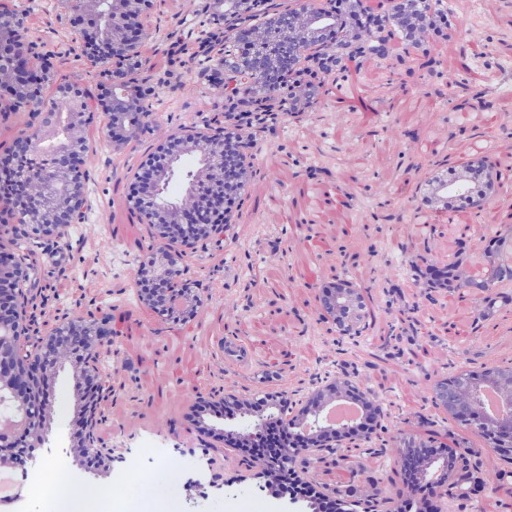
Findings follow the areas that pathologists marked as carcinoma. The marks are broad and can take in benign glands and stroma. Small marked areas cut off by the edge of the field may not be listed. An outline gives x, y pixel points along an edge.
Prostate needle biopsy, H&E, 10×.
Adenocarcinoma, Gleason pattern 3 in about 40% of the tissue.
Pattern 3:
(0, 184) (28, 230) (68, 234) (93, 198) (99, 112) (110, 145) (123, 151) (165, 136) (167, 118) (152, 106) (162, 90) (208, 111) (261, 72) (273, 102) (296, 118) (334, 70) (391, 58) (400, 43) (428, 34) (452, 41) (456, 31) (417, 0) (377, 12) (361, 0) (186, 0) (176, 7) (165, 78) (150, 81) (140, 63) (158, 33) (155, 0) (0, 0) (0, 95) (32, 108) (23, 134) (0, 153)
(511, 211) (492, 233) (490, 262) (475, 272) (465, 267) (468, 232) (465, 221) (459, 221) (437, 268) (408, 269) (404, 297) (395, 309) (380, 316) (368, 311) (368, 298) (350, 274) (329, 269) (307, 288) (308, 305) (326, 336) (334, 373) (317, 381) (290, 409) (258, 390) (217, 391) (185, 400) (174, 430) (188, 452) (217, 467) (264, 478) (313, 449) (334, 447) (398, 424) (394, 409) (373, 383) (384, 367) (398, 363) (417, 366) (430, 352) (452, 341) (449, 326) (435, 315) (446, 295) (479, 287) (467, 331) (473, 341) (480, 344) (485, 337) (511, 326)
(511, 363) (483, 361) (437, 381) (438, 398) (452, 414) (452, 422) (404, 454) (396, 487) (426, 502) (468, 487) (462, 499) (465, 506) (489, 491) (487, 455) (511, 462)
(511, 152) (504, 167) (489, 161) (464, 160) (441, 171) (435, 177) (431, 193) (438, 214) (446, 219) (461, 219) (469, 210) (511, 191)